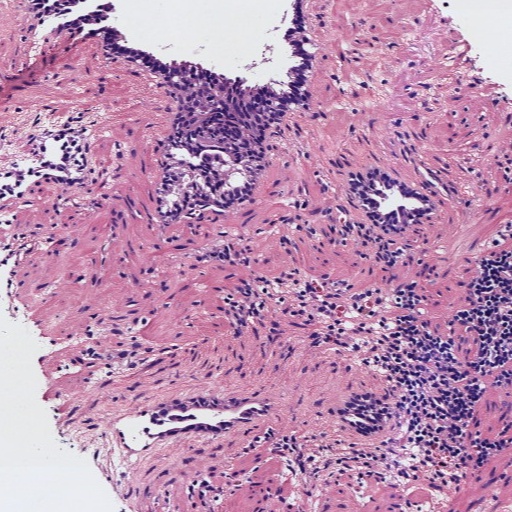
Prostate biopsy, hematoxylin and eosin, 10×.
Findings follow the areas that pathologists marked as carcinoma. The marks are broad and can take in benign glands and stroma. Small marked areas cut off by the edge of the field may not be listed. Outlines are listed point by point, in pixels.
Benign prostatic tissue; no carcinoma.